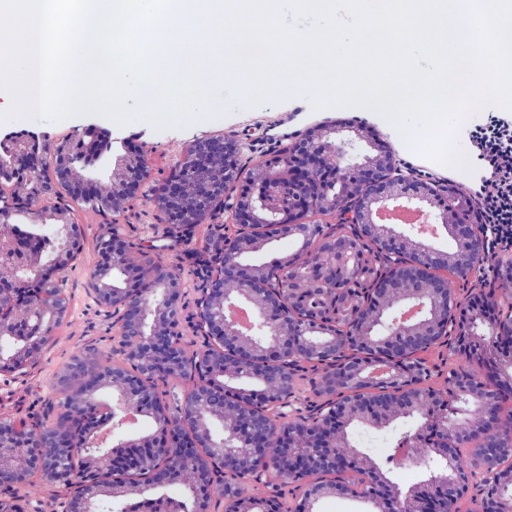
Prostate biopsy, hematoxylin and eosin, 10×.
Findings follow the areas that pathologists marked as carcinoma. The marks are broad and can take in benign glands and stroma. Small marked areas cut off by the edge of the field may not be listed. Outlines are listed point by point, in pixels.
Diagnosis: adenocarcinoma of the prostate
Gleason pattern 3: nearly all of the tissue
Pattern 3:
0,150 0,511 511,511 511,272 443,172 362,126